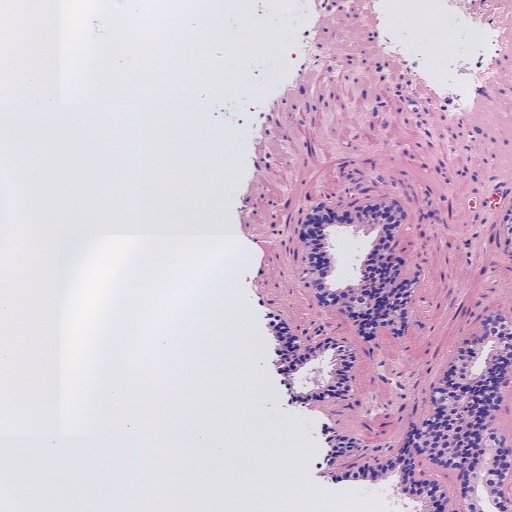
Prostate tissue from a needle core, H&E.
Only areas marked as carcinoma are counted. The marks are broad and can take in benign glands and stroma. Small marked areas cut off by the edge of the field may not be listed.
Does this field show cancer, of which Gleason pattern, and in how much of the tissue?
No carcinoma. Benign prostate.